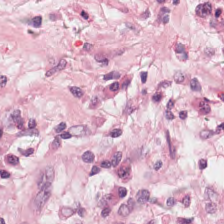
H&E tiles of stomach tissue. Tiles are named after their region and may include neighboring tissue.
Region of stroma.
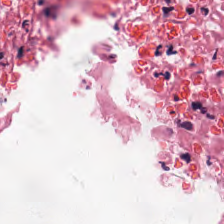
Region of debris.
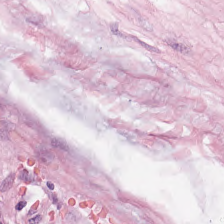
Region of mucus.
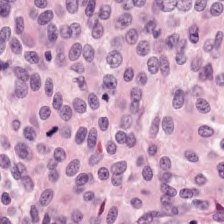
Region of tumor epithelium.
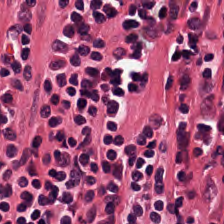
Region of lymphocyte aggregate.
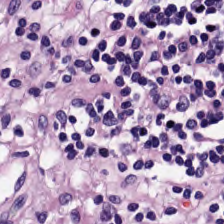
Region of lymphocyte aggregate.
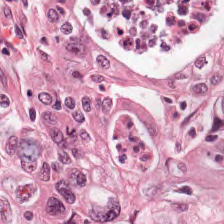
Region of tumor epithelium.
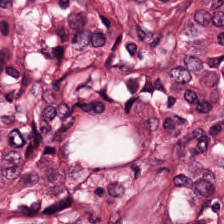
Region of tumor epithelium.